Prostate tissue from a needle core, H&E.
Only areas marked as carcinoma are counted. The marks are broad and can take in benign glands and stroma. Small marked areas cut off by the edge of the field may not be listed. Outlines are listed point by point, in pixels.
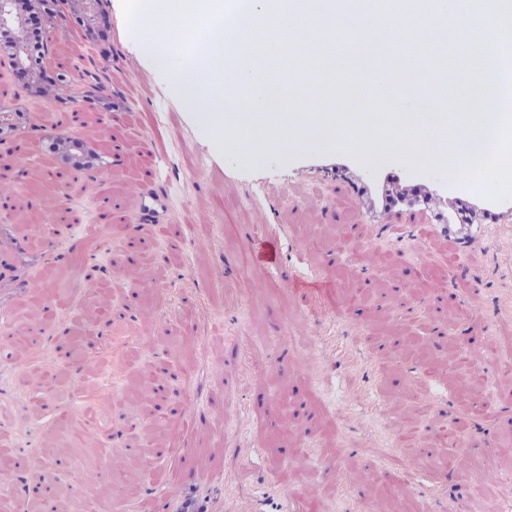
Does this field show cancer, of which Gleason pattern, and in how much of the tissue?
Yes: adenocarcinoma, Gleason pattern 4.
Pattern 4 in about 10% of the tissue.
Pattern 4:
35,249 22,249 0,256 0,327 5,324 11,300 29,291 32,286 33,274 40,264 40,253
0,0 0,146 19,141 70,175 118,167 116,156 88,138 60,133 75,124 78,111 112,121 132,116 131,96 113,79 122,49 107,9 98,0